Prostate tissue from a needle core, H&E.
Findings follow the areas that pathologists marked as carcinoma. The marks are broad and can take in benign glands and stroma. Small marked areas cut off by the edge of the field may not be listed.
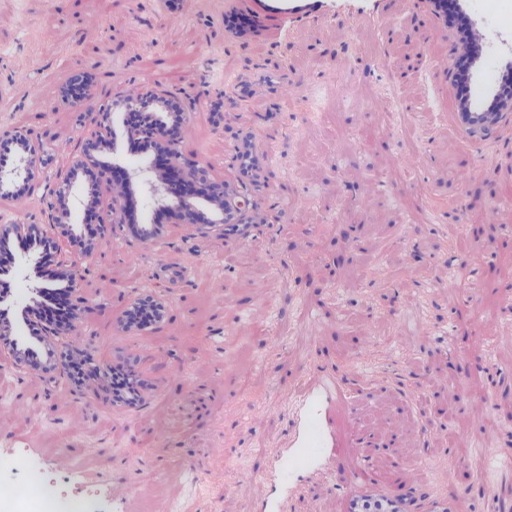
Benign prostatic tissue; no carcinoma.